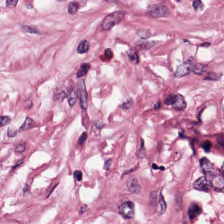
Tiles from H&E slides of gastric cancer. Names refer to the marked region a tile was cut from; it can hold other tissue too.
Stroma.
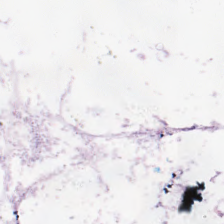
Mucus.